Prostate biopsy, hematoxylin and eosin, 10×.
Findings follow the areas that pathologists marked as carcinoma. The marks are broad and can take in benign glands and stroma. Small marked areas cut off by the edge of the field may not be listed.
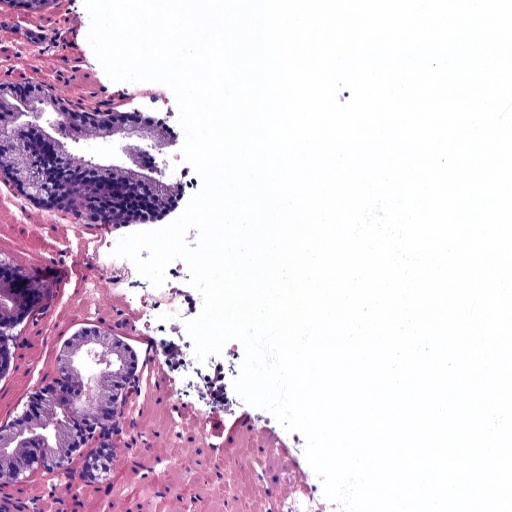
Diagnosis: adenocarcinoma of the prostate
Gleason pattern 3: about 15% of the tissue